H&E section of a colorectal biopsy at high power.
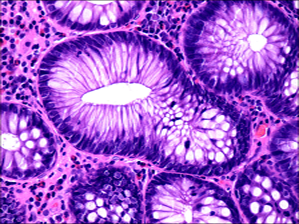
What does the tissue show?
Low-grade intraepithelial neoplasia.